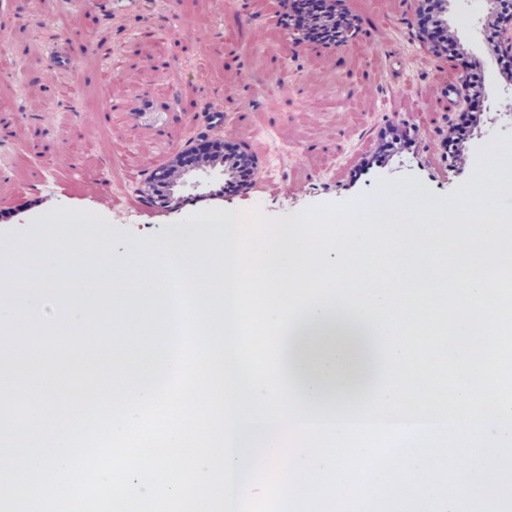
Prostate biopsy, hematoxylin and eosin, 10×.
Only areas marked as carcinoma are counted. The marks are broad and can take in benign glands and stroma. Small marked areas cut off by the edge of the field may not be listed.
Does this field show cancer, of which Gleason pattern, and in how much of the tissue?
No carcinoma. Benign prostate.